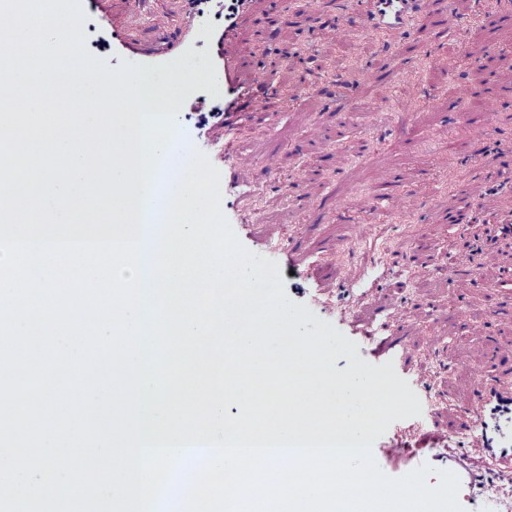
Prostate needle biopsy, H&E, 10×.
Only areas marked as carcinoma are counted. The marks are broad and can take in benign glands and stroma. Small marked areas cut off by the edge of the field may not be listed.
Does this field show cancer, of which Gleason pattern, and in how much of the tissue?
Benign prostatic tissue; no carcinoma.